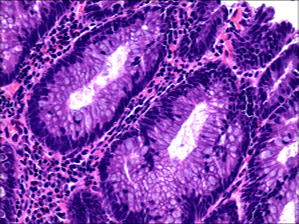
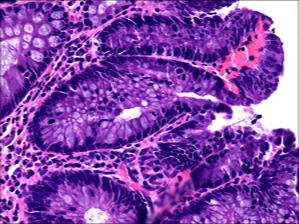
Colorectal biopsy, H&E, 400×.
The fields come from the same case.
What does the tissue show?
Low-grade intraepithelial neoplasia.